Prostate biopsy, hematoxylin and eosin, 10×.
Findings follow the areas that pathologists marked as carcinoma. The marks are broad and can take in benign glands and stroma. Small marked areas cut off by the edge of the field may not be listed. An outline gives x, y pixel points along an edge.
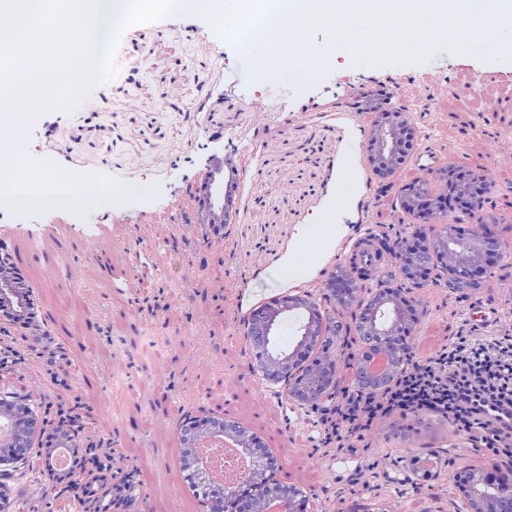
Adenocarcinoma, Gleason pattern 3 in about 50% of the tissue.
Pattern 3:
0,249 0,349 21,378 17,396 0,398 0,511 12,511 18,494 42,479 60,484 72,511 139,510 147,480 116,460 97,430 85,433 77,406 34,420 32,399 45,388 66,391 69,364 54,342 54,313 27,292
378,88 352,98 378,174 367,230 339,269 251,320 234,311 251,419 181,421 175,489 194,511 511,511 511,272 495,271 511,224 461,168 440,165 441,198 404,173 414,129
218,157 208,163 203,173 199,216 209,240 222,257 231,291 235,291 243,229 235,195 239,170 229,158